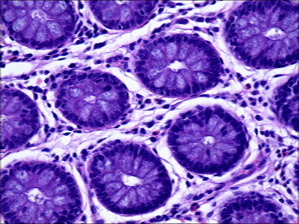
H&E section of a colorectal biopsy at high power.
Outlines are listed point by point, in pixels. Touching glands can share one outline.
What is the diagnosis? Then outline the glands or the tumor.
Normal colorectal mucosa.
Crypts:
0,0 0,28 22,45 54,49 73,39 77,14 72,0
6,86 0,91 0,148 11,149 35,133 39,121 36,103 24,93
0,178 0,213 9,223 74,223 81,213 79,190 73,176 62,167 36,164 31,168 16,163
58,90 55,106 78,127 97,127 126,115 127,89 110,73 72,75
95,18 106,27 126,29 130,25 145,24 154,15 157,0 90,0
94,150 91,186 106,208 120,215 135,215 165,203 171,181 160,160 146,146 113,140
138,52 137,75 147,89 166,97 196,97 213,87 223,72 218,52 197,34 166,36
219,105 197,106 170,126 167,141 171,153 188,170 221,175 243,156 247,141 241,123
275,214 275,205 258,193 237,197 221,212 224,223 282,223
230,13 227,33 247,65 275,68 298,62 298,0 245,0
295,74 278,89 275,100 286,125 298,131 298,74